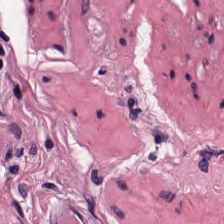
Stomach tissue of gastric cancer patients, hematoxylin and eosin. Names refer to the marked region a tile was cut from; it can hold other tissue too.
Tissue class: muscle.
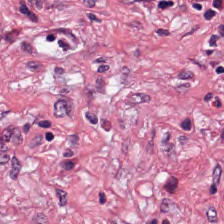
Tissue class: stroma.